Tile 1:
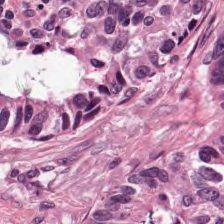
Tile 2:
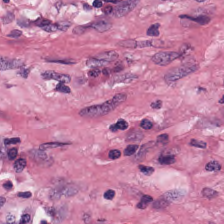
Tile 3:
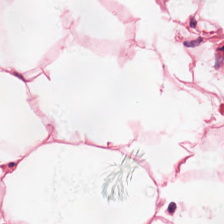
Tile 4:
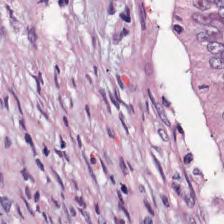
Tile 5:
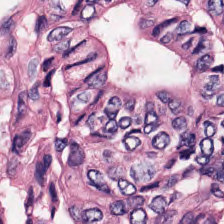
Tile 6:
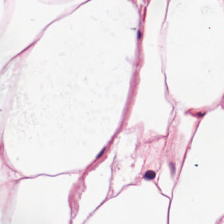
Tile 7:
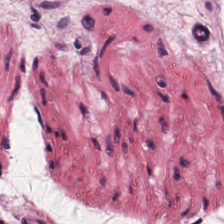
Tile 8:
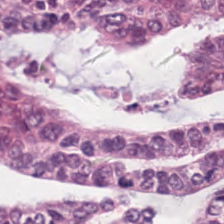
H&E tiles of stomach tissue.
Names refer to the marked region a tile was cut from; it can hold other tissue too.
Tile 1: tumor epithelium.
Tile 2: stroma.
Tile 3: adipose tissue.
Tile 4: stroma.
Tile 5: tumor epithelium.
Tile 6: adipose tissue.
Tile 7: smooth muscle.
Tile 8: tumor epithelium.